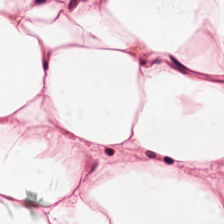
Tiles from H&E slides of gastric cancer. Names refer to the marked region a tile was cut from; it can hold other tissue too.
Tissue type: adipose tissue.